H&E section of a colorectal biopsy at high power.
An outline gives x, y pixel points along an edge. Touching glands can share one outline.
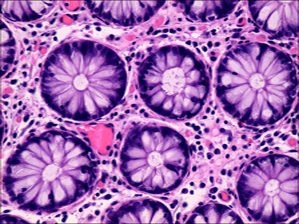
Glands:
0,0 3,14 11,20 33,20 52,8 51,0
0,20 0,76 4,73 15,54 14,39 11,32
73,134 31,134 7,160 3,180 20,208 52,212 92,188 98,161 89,157 90,149
56,47 46,58 41,87 46,102 61,116 99,119 123,101 125,70 114,51 80,39
84,0 93,17 97,17 105,23 112,22 116,25 133,25 145,21 164,2 164,0
167,208 152,199 131,200 109,212 104,219 104,223 172,223
134,123 121,151 120,169 129,183 139,190 151,193 169,191 179,184 186,172 186,140 168,127 154,128
163,46 137,62 141,97 161,115 175,119 192,117 200,110 208,91 207,69 189,49 181,45
179,0 185,6 188,17 197,21 205,21 211,15 216,18 226,16 234,9 238,1
186,223 242,223 242,221 236,214 227,206 222,204 206,204 202,206 198,206
246,41 220,60 217,96 226,111 248,125 273,123 291,107 295,69 287,54 264,43
259,157 239,177 238,198 258,223 283,223 298,211 298,161 285,155
249,0 254,20 264,22 263,28 269,33 269,38 284,39 292,34 298,36 298,0
Impression: normal mucosa.